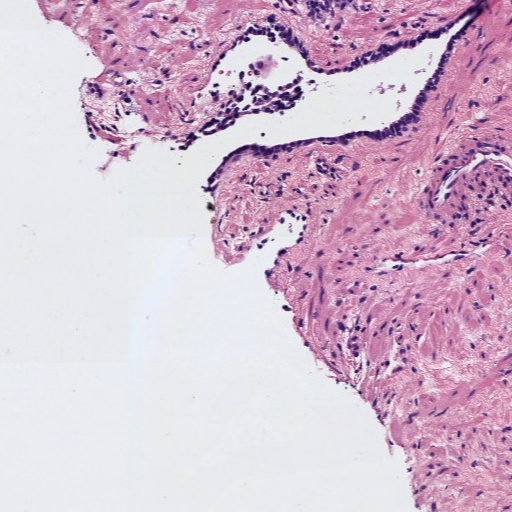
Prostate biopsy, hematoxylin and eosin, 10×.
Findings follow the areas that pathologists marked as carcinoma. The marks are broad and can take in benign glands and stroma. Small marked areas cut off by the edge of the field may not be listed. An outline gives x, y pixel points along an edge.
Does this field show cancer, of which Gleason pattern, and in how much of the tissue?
Benign prostatic tissue; no carcinoma.